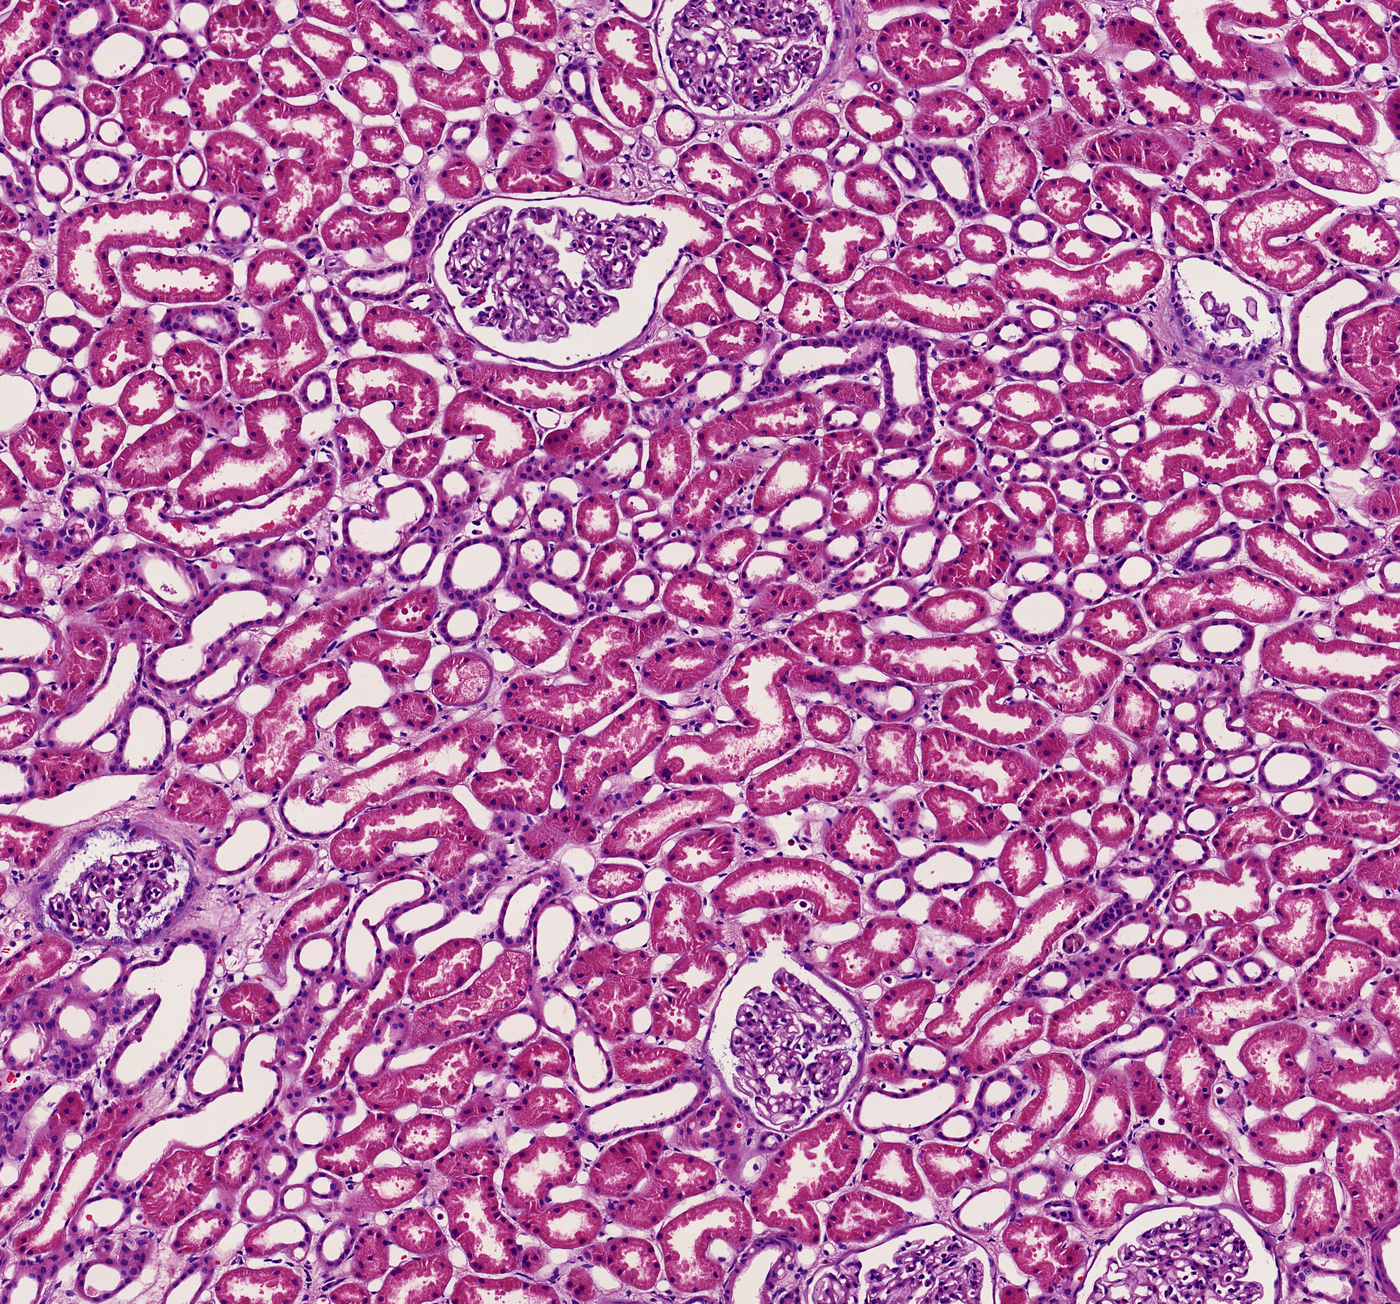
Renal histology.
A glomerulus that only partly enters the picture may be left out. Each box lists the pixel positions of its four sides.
6 glomeruli, none sclerotic.
Non-sclerosed:
- left=35, top=822, right=195, bottom=955
- left=432, top=192, right=723, bottom=377
- left=656, top=0, right=848, bottom=128 (cut by the edge)
- left=698, top=941, right=866, bottom=1132
- left=829, top=1207, right=1003, bottom=1303 (cut by the edge)
- left=1072, top=1187, right=1294, bottom=1303 (cut by the edge)